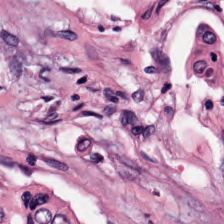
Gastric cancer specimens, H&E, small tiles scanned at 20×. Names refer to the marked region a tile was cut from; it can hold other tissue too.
Region of stroma.
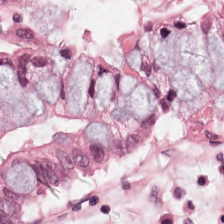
Region of normal mucosa.
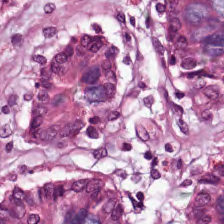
Region of tumor epithelium.
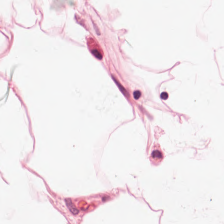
Region of adipose tissue.
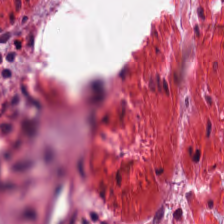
Region of muscle.
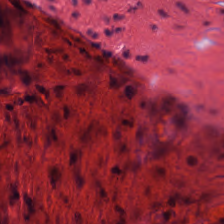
Region of muscle.
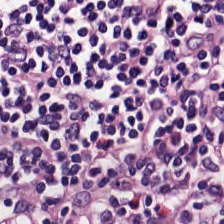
Region of lymphocyte aggregate.
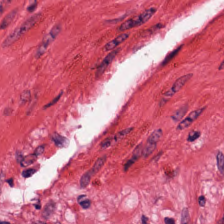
Region of muscle.